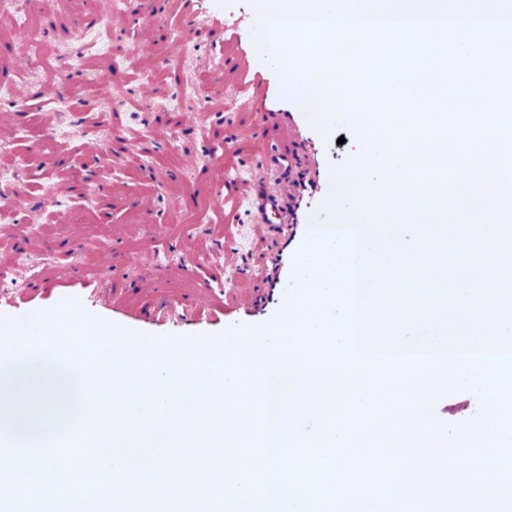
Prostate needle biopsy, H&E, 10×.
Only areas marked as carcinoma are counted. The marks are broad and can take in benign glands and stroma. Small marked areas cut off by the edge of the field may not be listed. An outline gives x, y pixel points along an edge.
Benign prostatic tissue; no carcinoma.